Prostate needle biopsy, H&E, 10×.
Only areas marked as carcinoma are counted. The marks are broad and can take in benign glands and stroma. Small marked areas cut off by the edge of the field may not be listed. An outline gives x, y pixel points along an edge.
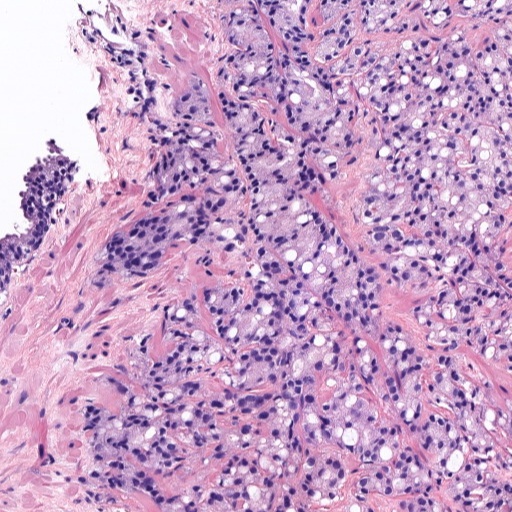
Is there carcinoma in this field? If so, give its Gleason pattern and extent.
Yes: adenocarcinoma of the prostate, Gleason pattern 4.
Pattern 4 in about 80% of the tissue.
Pattern 4:
(200, 0) (206, 71) (156, 82) (145, 196) (83, 256) (159, 312) (79, 422) (95, 511) (509, 511) (511, 0) (356, 0) (352, 167) (348, 0)